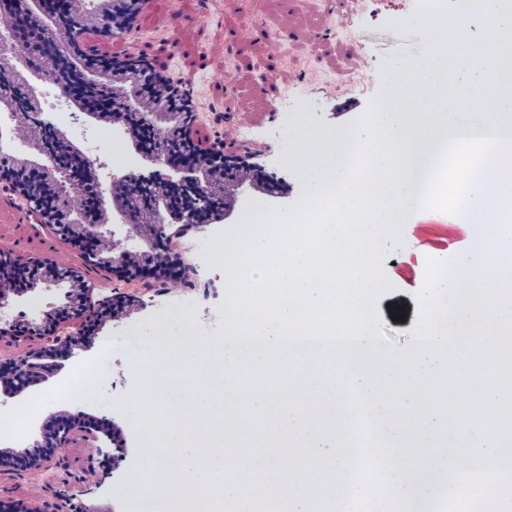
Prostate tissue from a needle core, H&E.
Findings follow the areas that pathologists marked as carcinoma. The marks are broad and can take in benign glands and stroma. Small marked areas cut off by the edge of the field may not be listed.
No carcinoma. Benign prostate.